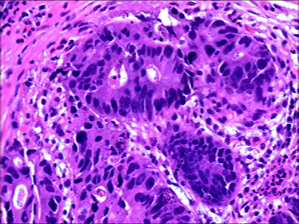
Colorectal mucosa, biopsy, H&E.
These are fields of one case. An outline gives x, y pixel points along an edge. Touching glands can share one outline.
Tumor epithelium in the picture above:
14,141 0,158 0,199 7,210 7,221 54,223 56,205 49,164 37,150 24,151
77,133 76,160 81,174 75,181 83,187 79,199 80,223 189,223 182,214 183,208 172,202 167,189 141,173 136,163 127,169 102,163 98,151 92,152 85,146 85,133
274,66 249,37 236,38 236,30 222,21 196,18 190,37 197,49 188,55 169,46 162,50 131,45 125,51 114,45 77,80 79,88 89,91 87,102 100,112 108,112 111,105 125,115 173,101 175,107 183,104 188,84 202,75 238,92 249,88 264,100 261,85 269,81
173,141 168,152 196,191 213,202 230,196 235,176 229,150 215,148 209,136
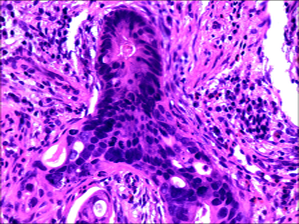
Tumor epithelium in the picture above:
116,9 100,37 99,72 107,84 99,112 88,115 79,131 70,131 67,142 73,147 66,163 46,178 55,186 63,172 78,169 79,176 87,175 85,161 102,154 150,173 174,223 235,223 242,217 225,183 211,179 204,153 195,155 191,167 179,168 169,159 174,151 157,141 159,131 150,120 161,94 154,33 138,13
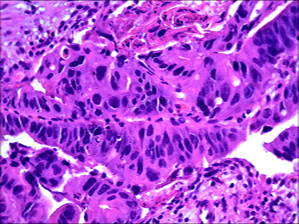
Tumor epithelium in the picture above:
298,0 243,0 215,39 137,59 59,44 36,74 44,93 0,93 0,137 47,145 0,156 0,223 77,223 84,209 84,223 133,223 135,195 172,166 298,113
298,127 286,129 272,142 265,143 264,146 282,159 291,160 298,157
This is adenocarcinoma.